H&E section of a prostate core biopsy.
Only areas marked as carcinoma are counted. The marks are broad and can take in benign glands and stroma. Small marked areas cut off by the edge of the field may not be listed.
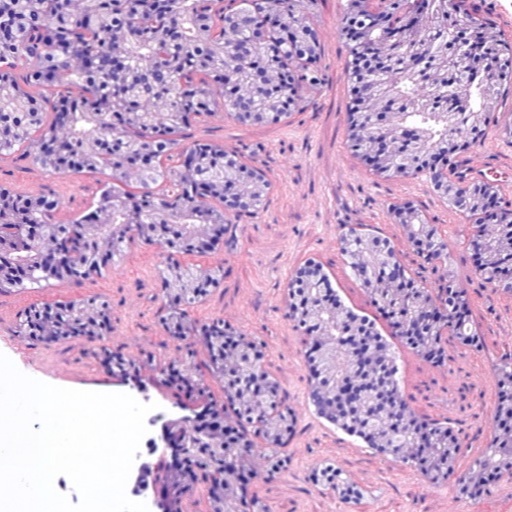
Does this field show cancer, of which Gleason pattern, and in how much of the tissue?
Yes: adenocarcinoma of the prostate, Gleason pattern 4.
Pattern 4 in about 30% of the tissue.